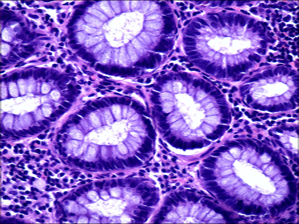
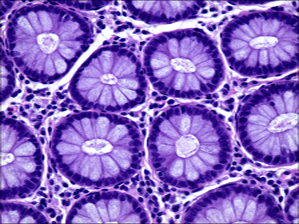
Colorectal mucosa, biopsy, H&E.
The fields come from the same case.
Diagnosis: normal mucosa.